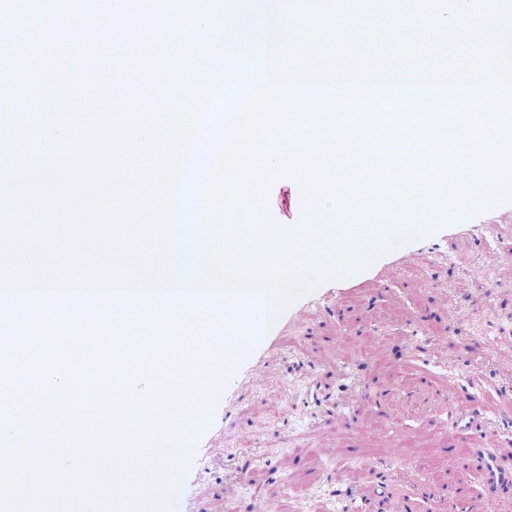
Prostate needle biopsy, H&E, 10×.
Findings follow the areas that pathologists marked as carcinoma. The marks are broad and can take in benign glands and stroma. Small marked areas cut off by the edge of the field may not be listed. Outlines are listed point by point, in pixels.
Benign prostatic tissue; no carcinoma.